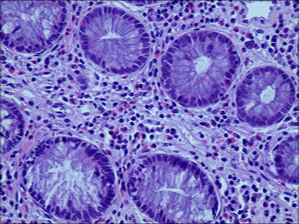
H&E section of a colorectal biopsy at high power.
The tissue shows bland colorectal crypts without dysplasia.